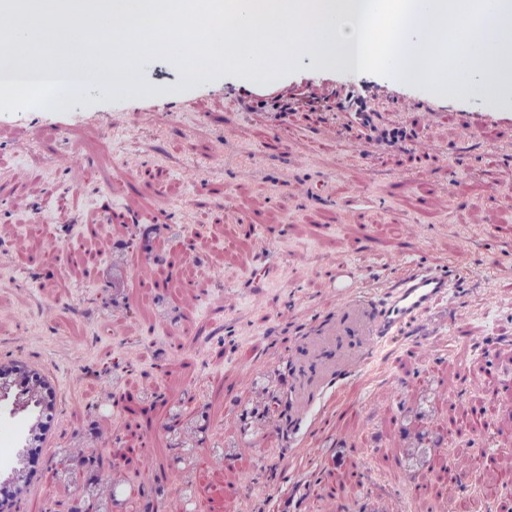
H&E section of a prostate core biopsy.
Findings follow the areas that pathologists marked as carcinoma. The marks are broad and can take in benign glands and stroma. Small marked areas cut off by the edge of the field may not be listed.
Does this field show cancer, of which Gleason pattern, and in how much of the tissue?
Yes: adenocarcinoma of the prostate, Gleason pattern 5.
Pattern 5 in about 10% of the tissue.